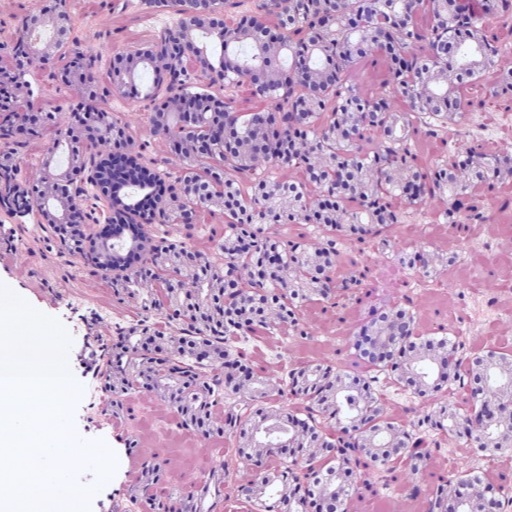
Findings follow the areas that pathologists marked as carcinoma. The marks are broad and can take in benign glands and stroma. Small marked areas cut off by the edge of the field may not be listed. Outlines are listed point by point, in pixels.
Prostate needle biopsy, H&E, 10×.
Adenocarcinoma of the prostate, Gleason pattern 4 in about 50% of the tissue.
No cribriform glands.
Pattern 4:
511,0 176,0 193,55 160,113 176,230 98,329 117,389 165,428 225,437 284,393 416,220 508,190